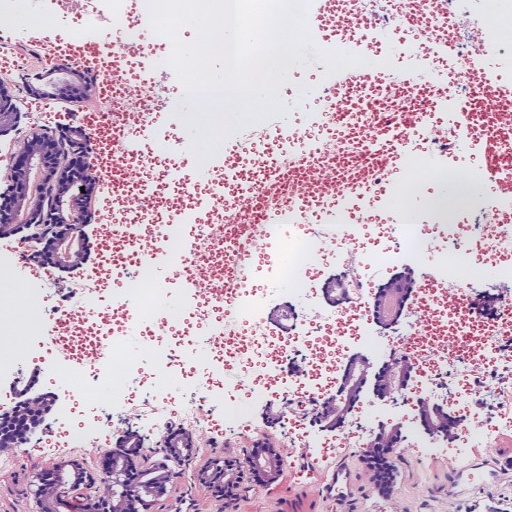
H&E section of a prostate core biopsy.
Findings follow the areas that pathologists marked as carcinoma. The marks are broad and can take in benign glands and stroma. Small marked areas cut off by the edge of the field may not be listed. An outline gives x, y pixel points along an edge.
Adenocarcinoma of the prostate, Gleason pattern 3 in about 50% of the tissue.
Pattern 3:
511,322 311,307 303,337 239,351 210,387 101,395 0,438 0,511 501,511 511,486 443,506 511,379
0,46 2,231 50,264 101,278 137,300 210,300 232,286 239,264 166,205 151,176 108,133 101,111 65,89 42,60